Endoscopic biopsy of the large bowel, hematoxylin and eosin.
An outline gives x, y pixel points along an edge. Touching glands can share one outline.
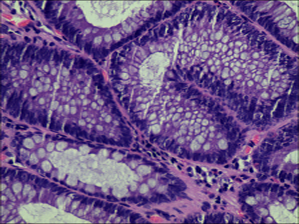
Impression: low-grade dysplasia (intraepithelial neoplasia).
Glands:
0,39 0,100 12,115 117,145 130,143 128,128 90,60
0,168 0,223 149,223 25,171
19,139 18,155 32,167 71,188 104,198 142,203 167,202 177,196 186,198 184,183 171,175 165,165 138,155 33,132
35,0 51,24 95,58 191,1
198,2 115,52 109,79 152,142 181,157 224,163 243,136 211,98 181,80 209,86 238,118 260,126 298,101 298,66 229,10
243,223 238,218 228,213 189,217 185,219 183,223
231,0 282,42 298,51 298,0
242,185 239,192 242,209 256,223 298,223 298,193 277,184
286,128 276,137 264,140 254,152 253,159 257,163 257,168 266,175 272,175 281,180 287,179 298,188 298,125